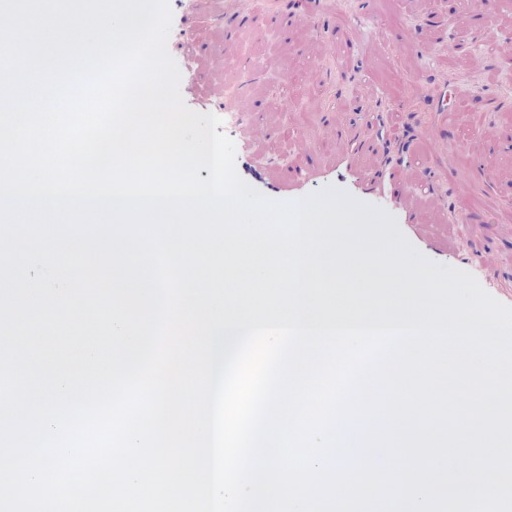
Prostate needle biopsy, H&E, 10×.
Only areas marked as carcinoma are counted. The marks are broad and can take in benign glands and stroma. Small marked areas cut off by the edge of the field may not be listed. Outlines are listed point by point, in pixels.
No carcinoma. Benign prostate.